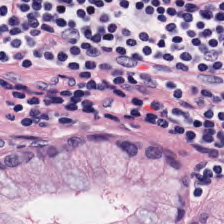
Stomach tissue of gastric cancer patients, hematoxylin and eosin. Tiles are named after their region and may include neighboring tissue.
Region of lymphocyte aggregate.
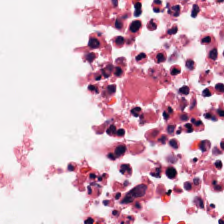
Region of debris.